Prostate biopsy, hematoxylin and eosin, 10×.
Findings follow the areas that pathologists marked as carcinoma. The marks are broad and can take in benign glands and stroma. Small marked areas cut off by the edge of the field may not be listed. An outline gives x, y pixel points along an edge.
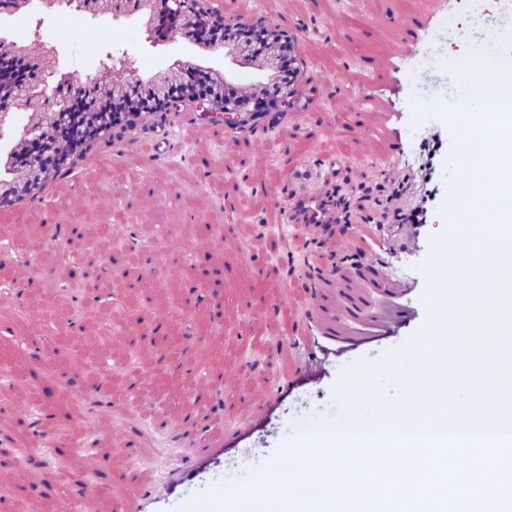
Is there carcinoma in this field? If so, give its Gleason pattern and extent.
Benign prostatic tissue; no carcinoma.